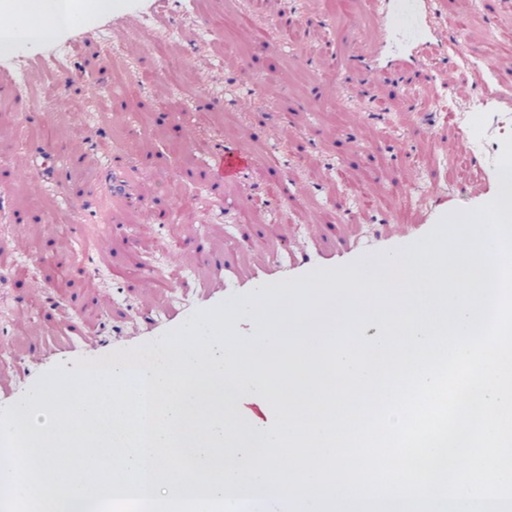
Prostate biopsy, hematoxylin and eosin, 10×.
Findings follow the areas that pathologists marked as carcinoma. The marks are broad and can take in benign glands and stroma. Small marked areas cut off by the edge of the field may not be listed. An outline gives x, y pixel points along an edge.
No carcinoma. Benign prostate.